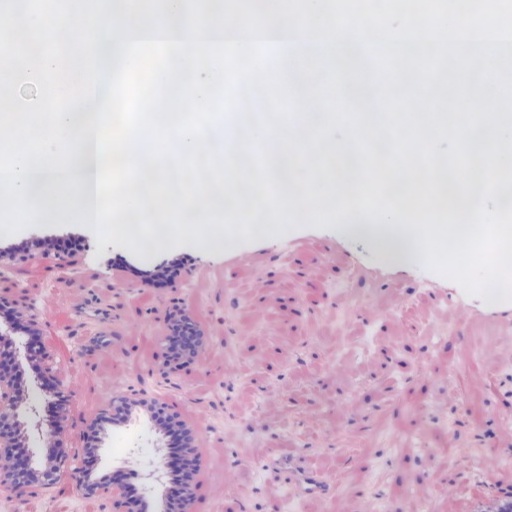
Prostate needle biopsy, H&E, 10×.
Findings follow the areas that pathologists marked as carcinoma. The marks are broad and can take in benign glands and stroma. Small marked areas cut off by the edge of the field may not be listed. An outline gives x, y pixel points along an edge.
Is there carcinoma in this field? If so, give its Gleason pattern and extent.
No carcinoma. Benign prostate.